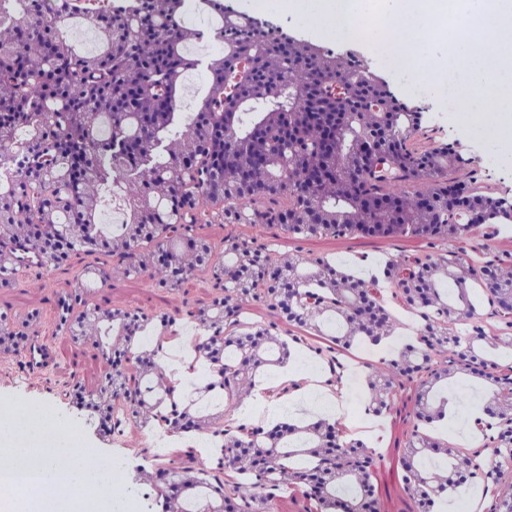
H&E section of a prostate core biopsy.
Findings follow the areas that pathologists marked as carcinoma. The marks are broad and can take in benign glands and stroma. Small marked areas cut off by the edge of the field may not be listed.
Diagnosis: adenocarcinoma of the prostate
Gleason pattern 4: nearly all of the tissue
Cribriform pattern: absent.